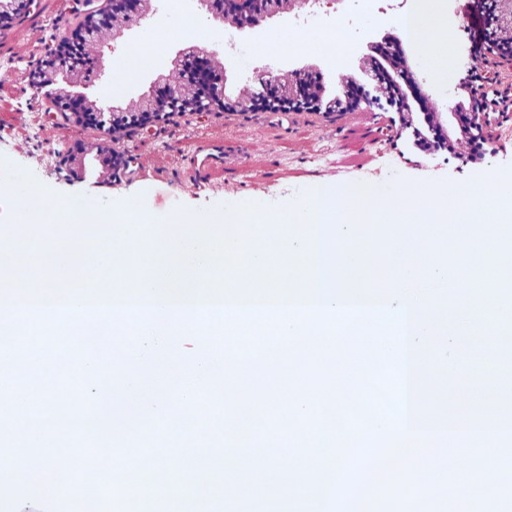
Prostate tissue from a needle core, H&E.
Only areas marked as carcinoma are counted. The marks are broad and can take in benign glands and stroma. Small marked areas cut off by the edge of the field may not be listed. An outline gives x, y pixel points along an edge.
No carcinoma. Benign prostate.